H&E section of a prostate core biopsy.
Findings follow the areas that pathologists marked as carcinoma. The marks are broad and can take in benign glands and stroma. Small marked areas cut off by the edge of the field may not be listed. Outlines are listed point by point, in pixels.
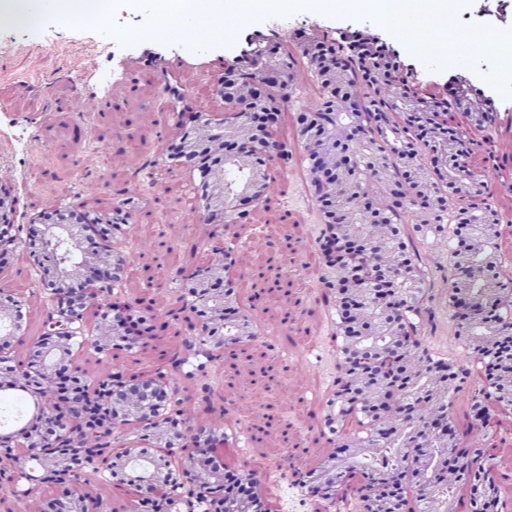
Adenocarcinoma of the prostate, Gleason pattern 4 in about 35% and pattern 3 in under 5% of the tissue.
Pattern 4:
304,25 293,92 324,362 293,498 302,511 475,511 511,473 511,229 466,116 435,77 368,25
Pattern 3:
29,291 0,288 0,321 4,322 4,328 0,329 0,357 23,347 39,327 37,300